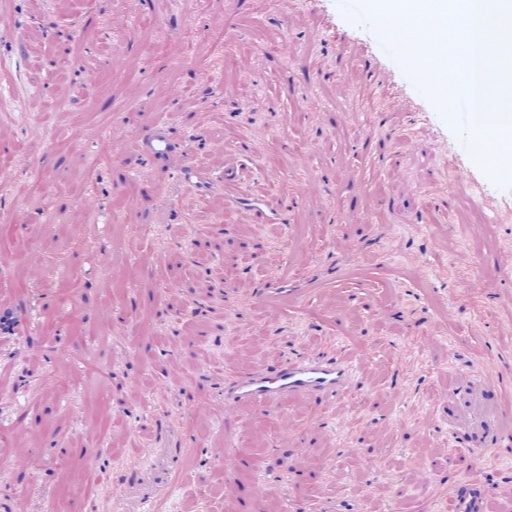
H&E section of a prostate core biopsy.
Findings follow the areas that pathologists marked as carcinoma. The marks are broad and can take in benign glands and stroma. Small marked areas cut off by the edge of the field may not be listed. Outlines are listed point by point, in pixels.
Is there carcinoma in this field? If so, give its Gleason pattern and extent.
Benign prostatic tissue; no carcinoma.